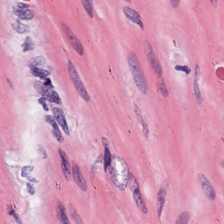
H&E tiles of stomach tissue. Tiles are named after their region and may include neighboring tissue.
Region of smooth muscle.